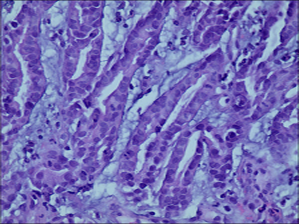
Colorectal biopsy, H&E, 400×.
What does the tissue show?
Colorectal adenocarcinoma.